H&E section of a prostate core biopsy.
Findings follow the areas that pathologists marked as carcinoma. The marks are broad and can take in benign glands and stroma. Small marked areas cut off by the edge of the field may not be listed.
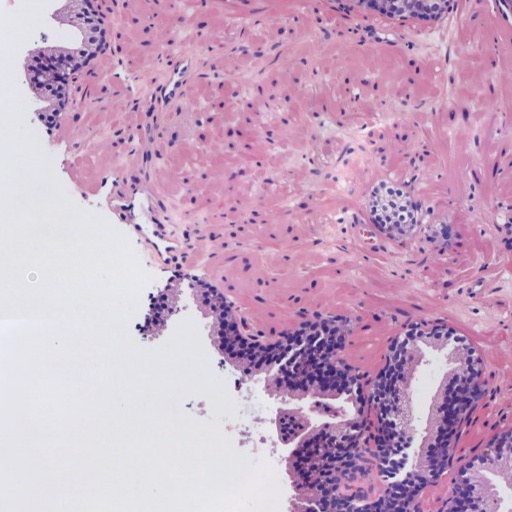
No carcinoma. Benign prostate.